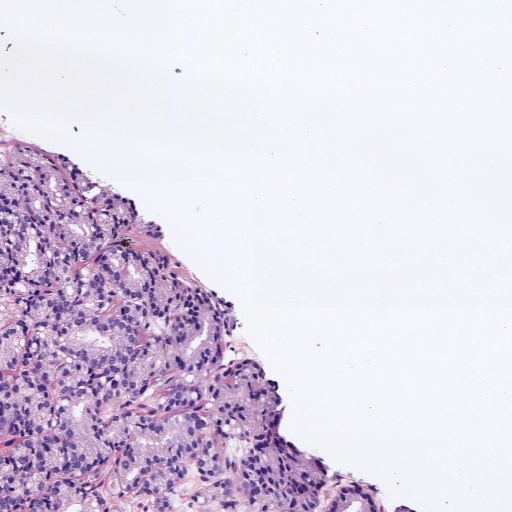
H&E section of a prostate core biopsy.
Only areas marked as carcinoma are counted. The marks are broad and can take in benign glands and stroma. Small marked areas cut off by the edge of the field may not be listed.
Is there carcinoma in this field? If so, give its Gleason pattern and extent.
Yes: adenocarcinoma, Gleason pattern 4.
Pattern 4 in nearly all of the tissue.
Cribriform pattern: absent.